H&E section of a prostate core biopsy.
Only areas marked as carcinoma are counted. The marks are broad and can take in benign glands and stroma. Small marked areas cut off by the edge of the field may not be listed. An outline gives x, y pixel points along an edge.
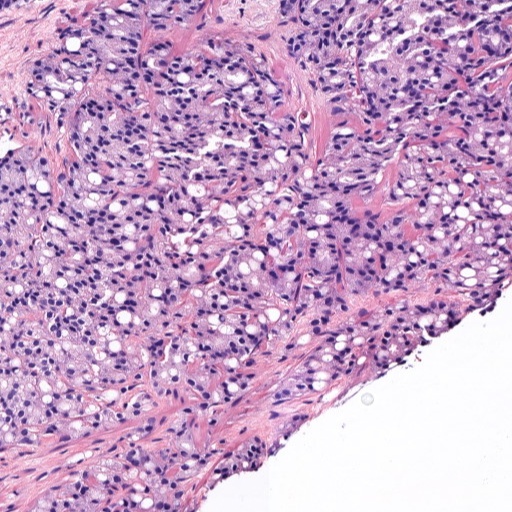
Adenocarcinoma of the prostate, Gleason pattern 4 in nearly all of the tissue.
No cribriform glands.
Pattern 4:
511,1 275,0 265,44 217,0 62,9 0,101 0,511 184,511 504,283